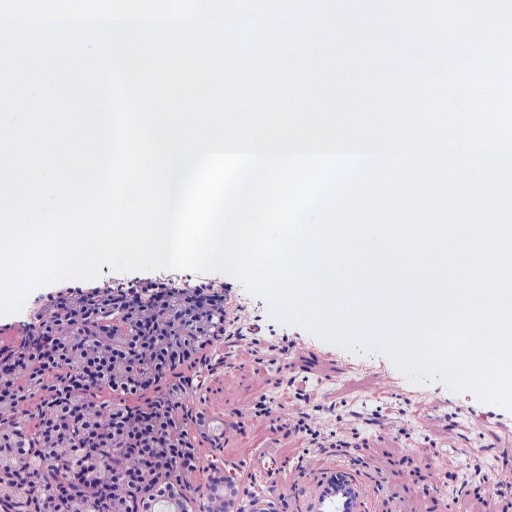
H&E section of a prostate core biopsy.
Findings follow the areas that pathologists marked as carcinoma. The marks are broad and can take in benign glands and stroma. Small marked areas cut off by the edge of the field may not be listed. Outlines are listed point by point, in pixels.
Diagnosis: prostatic adenocarcinoma
Gleason pattern 4: about 50% of the tissue
Pattern 4:
(236, 304) (233, 328) (231, 299) (202, 284) (113, 289) (0, 348) (0, 511) (232, 511) (233, 495) (236, 511) (231, 482) (202, 452) (203, 437) (226, 432) (221, 364)